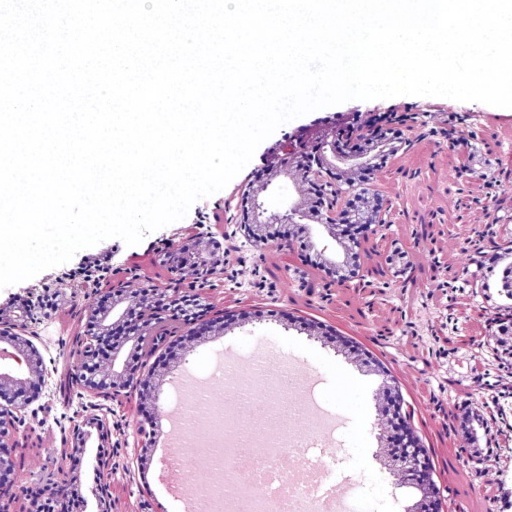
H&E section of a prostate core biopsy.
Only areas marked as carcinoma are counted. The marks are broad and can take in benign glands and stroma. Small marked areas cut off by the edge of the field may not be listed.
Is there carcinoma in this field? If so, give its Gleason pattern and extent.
Yes: adenocarcinoma of the prostate, Gleason pattern 4.
Pattern 4 in under 5% of the tissue.